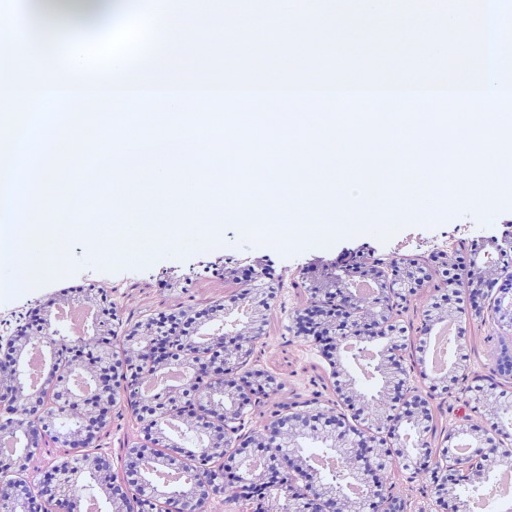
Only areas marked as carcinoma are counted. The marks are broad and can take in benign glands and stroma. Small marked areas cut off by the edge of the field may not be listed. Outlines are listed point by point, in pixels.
Prostate needle biopsy, H&E, 10×.
Prostatic adenocarcinoma, Gleason pattern 3 in nearly all of the tissue.
Pattern 3:
511,217 0,309 0,511 511,511